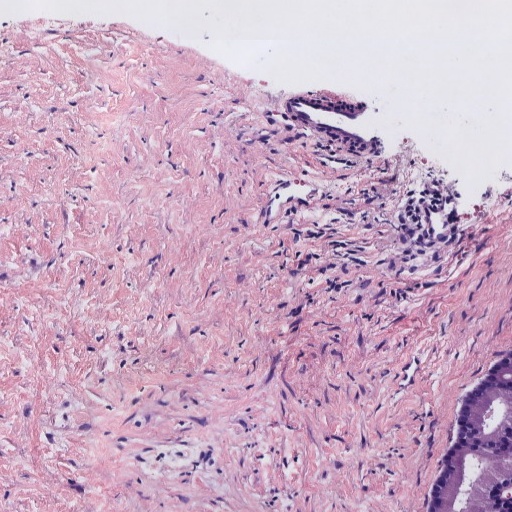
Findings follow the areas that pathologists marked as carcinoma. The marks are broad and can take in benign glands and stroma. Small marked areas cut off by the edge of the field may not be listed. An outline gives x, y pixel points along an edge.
Prostate biopsy, hematoxylin and eosin, 10×.
Prostatic adenocarcinoma, Gleason pattern 4 in under 5% of the tissue.
Pattern 4:
(511, 360) (478, 389) (441, 484) (438, 511) (511, 511)